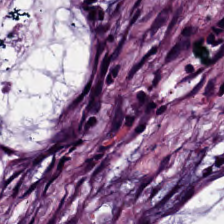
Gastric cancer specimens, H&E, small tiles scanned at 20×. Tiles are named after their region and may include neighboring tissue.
Tissue class: stroma.
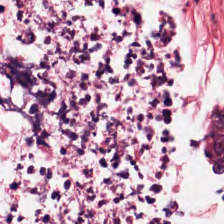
Tissue class: debris.
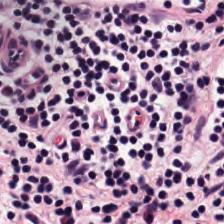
Tissue class: lymphocyte aggregate.
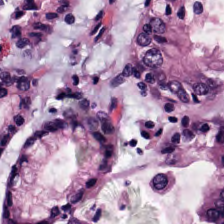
Tissue class: tumor epithelium.
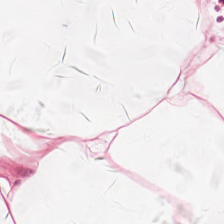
Tissue class: adipose tissue.
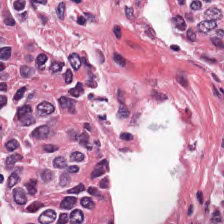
Tissue class: tumor epithelium.